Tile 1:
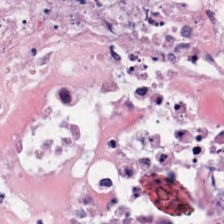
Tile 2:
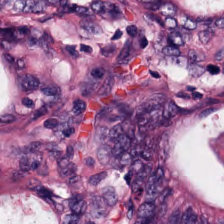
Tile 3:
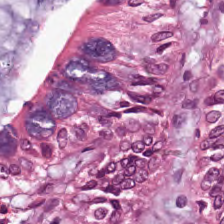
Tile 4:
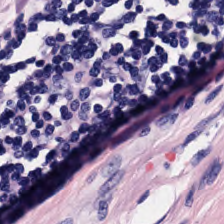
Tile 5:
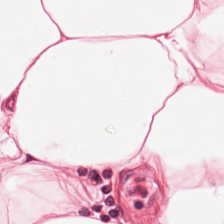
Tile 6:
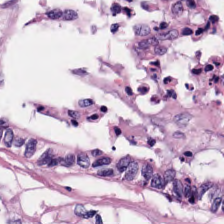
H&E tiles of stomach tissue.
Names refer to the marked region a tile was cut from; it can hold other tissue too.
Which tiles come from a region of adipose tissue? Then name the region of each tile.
Tile 5.
Tile 1: debris.
Tile 2: tumor epithelium.
Tile 3: tumor epithelium.
Tile 4: lymphocyte aggregate.
Tile 5: adipose tissue.
Tile 6: tumor epithelium.